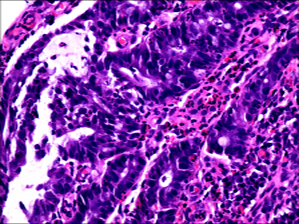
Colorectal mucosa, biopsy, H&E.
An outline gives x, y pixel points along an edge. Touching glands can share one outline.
Diagnosis: colorectal adenocarcinoma.
Tumor:
35,0 0,44 0,223 171,223 202,143 139,124 138,107 175,103 246,21 294,0 96,0 6,73 16,46 80,1
298,37 287,40 273,53 266,67 256,67 246,76 245,81 236,87 236,95 217,124 208,130 207,143 210,152 229,157 243,156 246,152 245,146 254,135 251,126 256,117 266,111 270,101 267,95 269,89 288,62 298,58